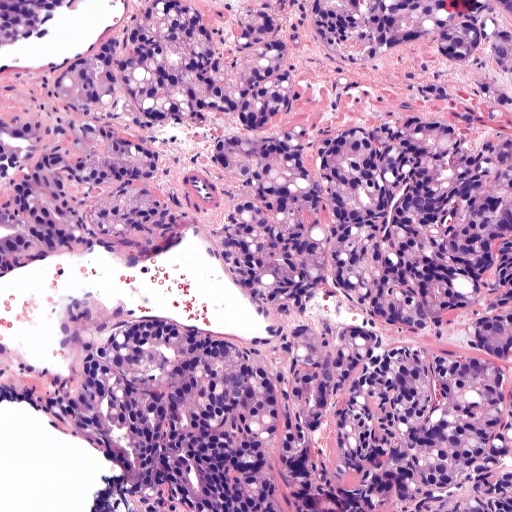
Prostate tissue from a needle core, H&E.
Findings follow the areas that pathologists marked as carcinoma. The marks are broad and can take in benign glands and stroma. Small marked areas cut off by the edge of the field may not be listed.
Diagnosis: prostatic adenocarcinoma
Gleason pattern 4: about 55% of the tissue